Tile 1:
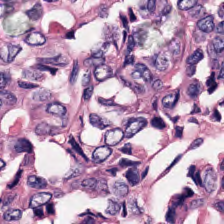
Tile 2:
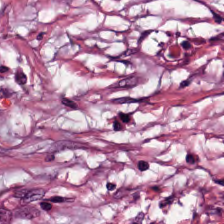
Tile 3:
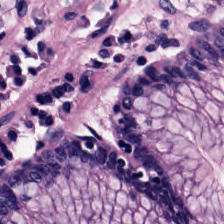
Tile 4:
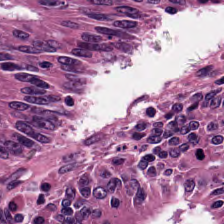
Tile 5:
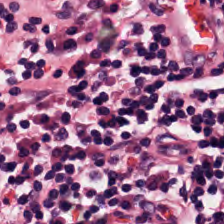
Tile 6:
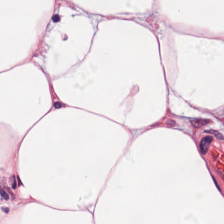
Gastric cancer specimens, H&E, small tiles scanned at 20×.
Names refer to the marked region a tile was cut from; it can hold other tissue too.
Tile 1: tumor epithelium.
Tile 2: stroma.
Tile 3: normal gastric mucosa.
Tile 4: tumor epithelium.
Tile 5: lymphocyte aggregate.
Tile 6: adipose tissue.